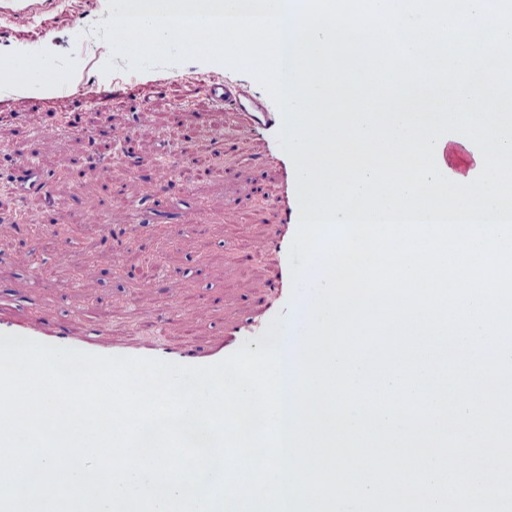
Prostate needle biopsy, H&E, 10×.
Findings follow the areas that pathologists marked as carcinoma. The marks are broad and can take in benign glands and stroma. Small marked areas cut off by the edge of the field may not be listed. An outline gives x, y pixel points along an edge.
Benign prostatic tissue; no carcinoma.